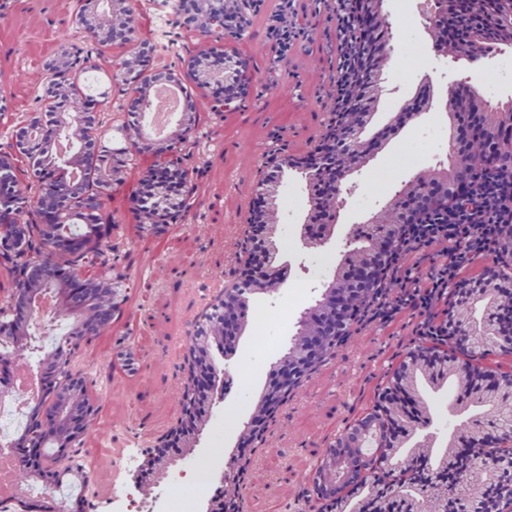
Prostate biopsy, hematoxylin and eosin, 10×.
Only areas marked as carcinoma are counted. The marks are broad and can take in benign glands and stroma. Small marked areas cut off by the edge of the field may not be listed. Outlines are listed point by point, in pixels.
Adenocarcinoma, Gleason pattern 3 in about 30% of the tissue.
Pattern 3:
(125, 0) (75, 3) (90, 45) (54, 43) (37, 65) (39, 111) (0, 149) (0, 511) (88, 511) (84, 469) (70, 453) (91, 381) (112, 368) (140, 379) (133, 327) (94, 371) (67, 368) (82, 344) (127, 322) (133, 257) (111, 203) (127, 206) (142, 247) (169, 241) (218, 168) (215, 157) (181, 168) (169, 150) (197, 131) (202, 108) (229, 119) (253, 92) (243, 50) (152, 39)